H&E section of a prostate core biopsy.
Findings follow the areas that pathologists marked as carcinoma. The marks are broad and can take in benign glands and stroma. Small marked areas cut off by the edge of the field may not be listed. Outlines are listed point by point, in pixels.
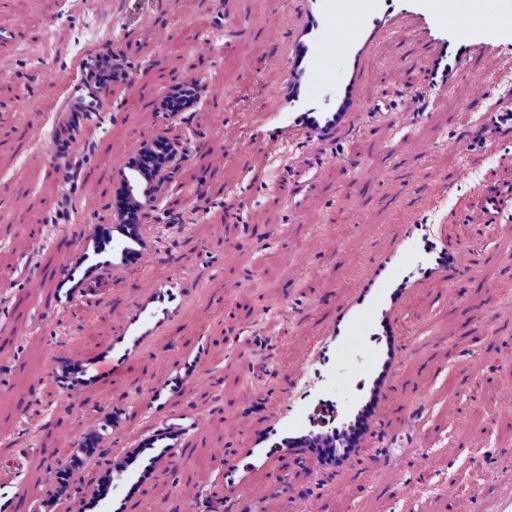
Benign prostatic tissue; no carcinoma.